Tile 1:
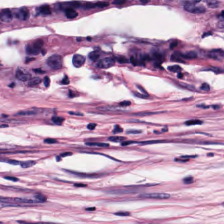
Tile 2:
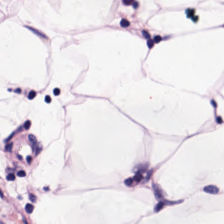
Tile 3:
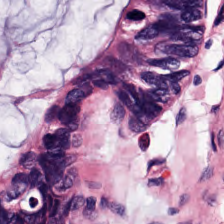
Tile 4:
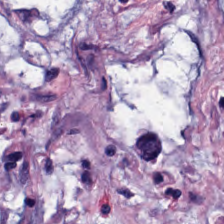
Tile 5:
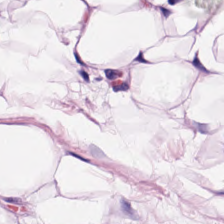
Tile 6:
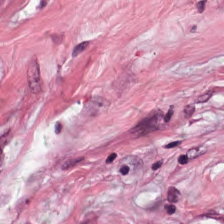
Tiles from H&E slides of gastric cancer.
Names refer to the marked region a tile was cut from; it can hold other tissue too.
Tile 1: stroma.
Tile 2: adipose tissue.
Tile 3: tumor epithelium.
Tile 4: mucus.
Tile 5: adipose tissue.
Tile 6: stroma.